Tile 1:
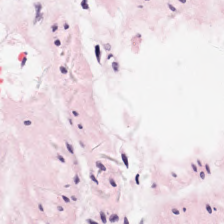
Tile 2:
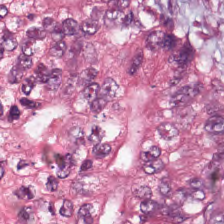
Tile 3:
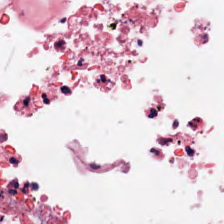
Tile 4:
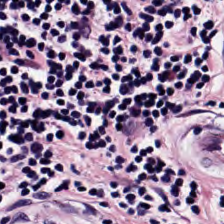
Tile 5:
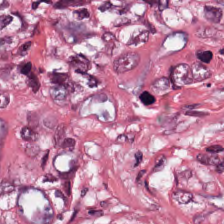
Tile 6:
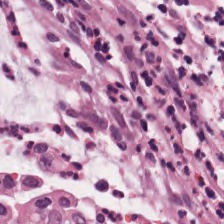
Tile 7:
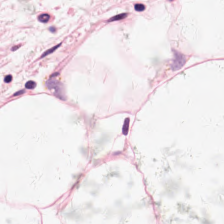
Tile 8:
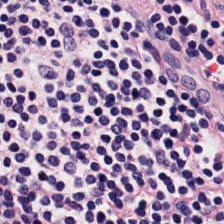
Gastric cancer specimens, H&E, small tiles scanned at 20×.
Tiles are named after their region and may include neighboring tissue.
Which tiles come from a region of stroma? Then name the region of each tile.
Tile 6.
Tile 1: mucus.
Tile 2: tumor epithelium.
Tile 3: debris.
Tile 4: lymphocyte aggregate.
Tile 5: tumor epithelium.
Tile 6: stroma.
Tile 7: adipose tissue.
Tile 8: lymphocyte aggregate.